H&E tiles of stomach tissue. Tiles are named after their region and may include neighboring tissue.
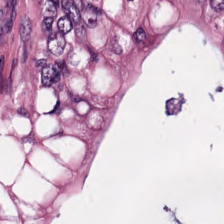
Normal mucosa.
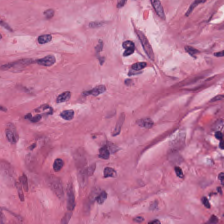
Stroma.
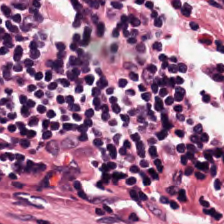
Lymphocyte aggregate.
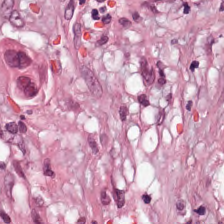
Stroma.